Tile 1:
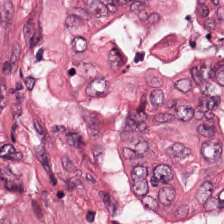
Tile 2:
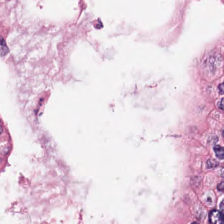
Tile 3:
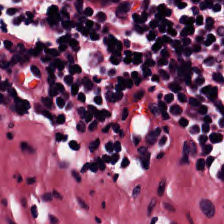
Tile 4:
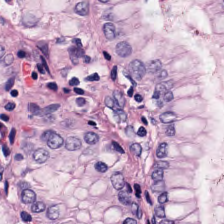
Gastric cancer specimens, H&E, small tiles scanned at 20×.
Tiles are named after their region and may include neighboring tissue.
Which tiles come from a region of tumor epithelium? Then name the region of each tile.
Tile 1.
Tile 1: tumor epithelium.
Tile 2: mucus.
Tile 3: lymphocyte aggregate.
Tile 4: normal mucosa.